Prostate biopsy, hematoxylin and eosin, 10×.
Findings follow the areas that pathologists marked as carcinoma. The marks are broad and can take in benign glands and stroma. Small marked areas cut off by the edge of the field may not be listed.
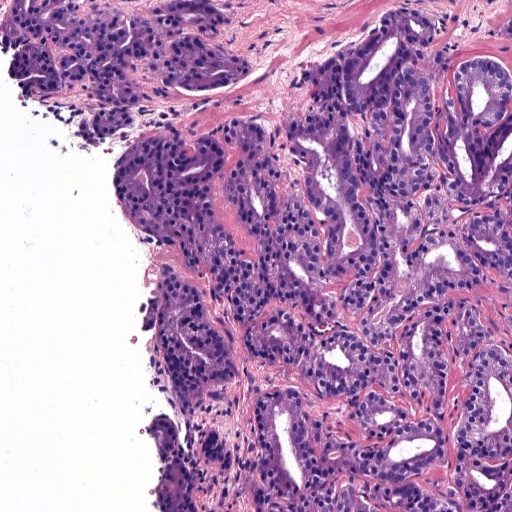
Adenocarcinoma of the prostate, Gleason pattern 4 in about 50% and pattern 3 in under 5% of the tissue.